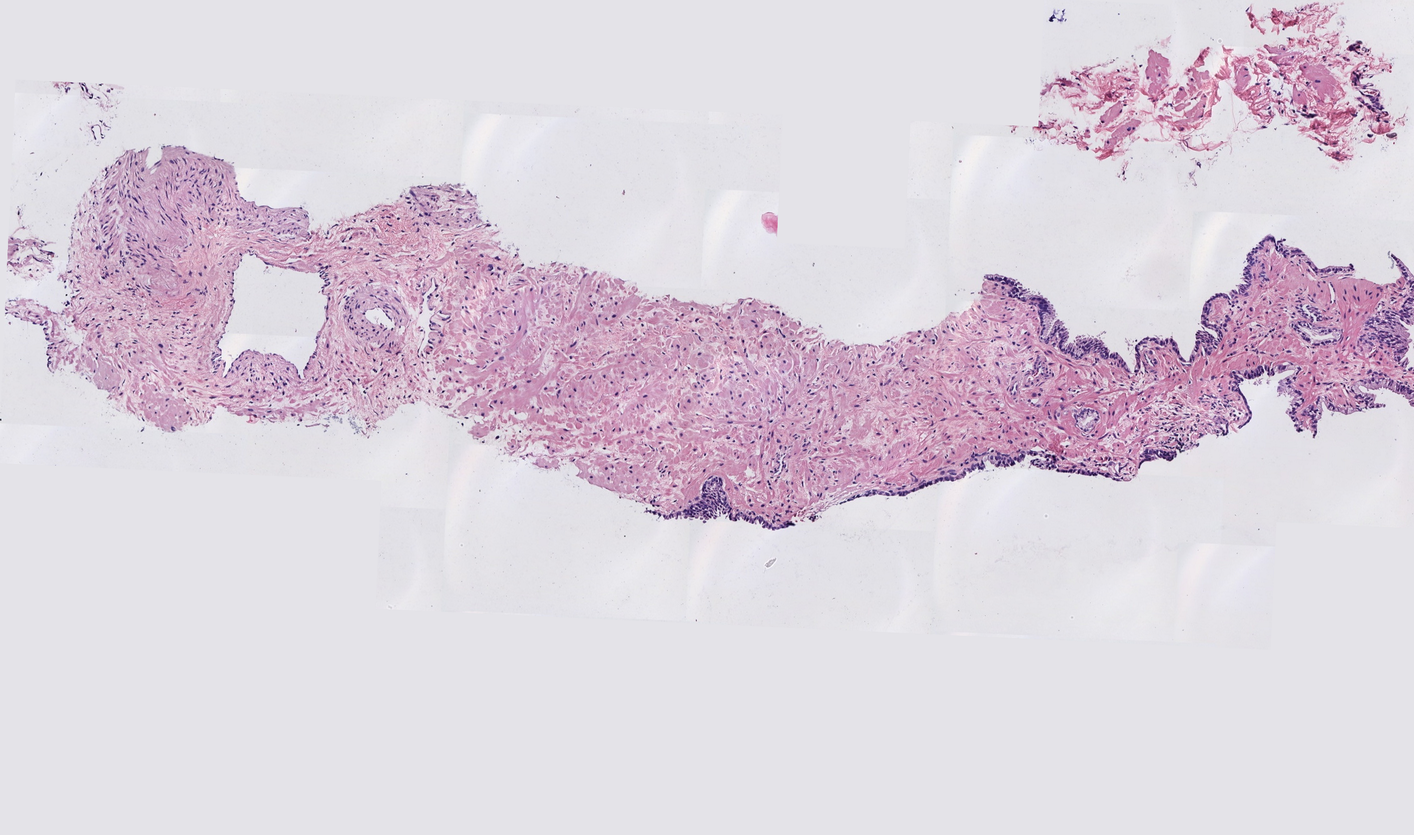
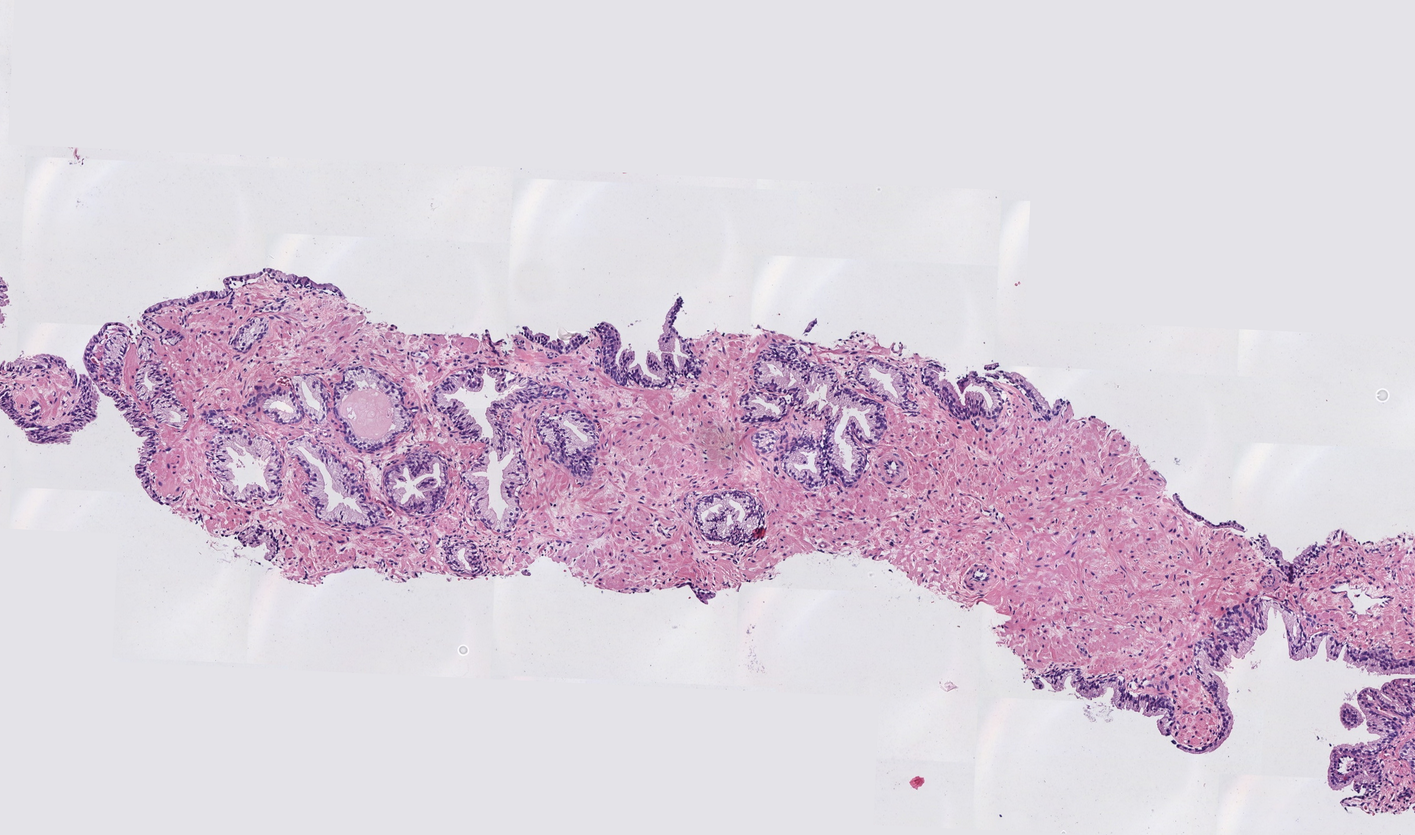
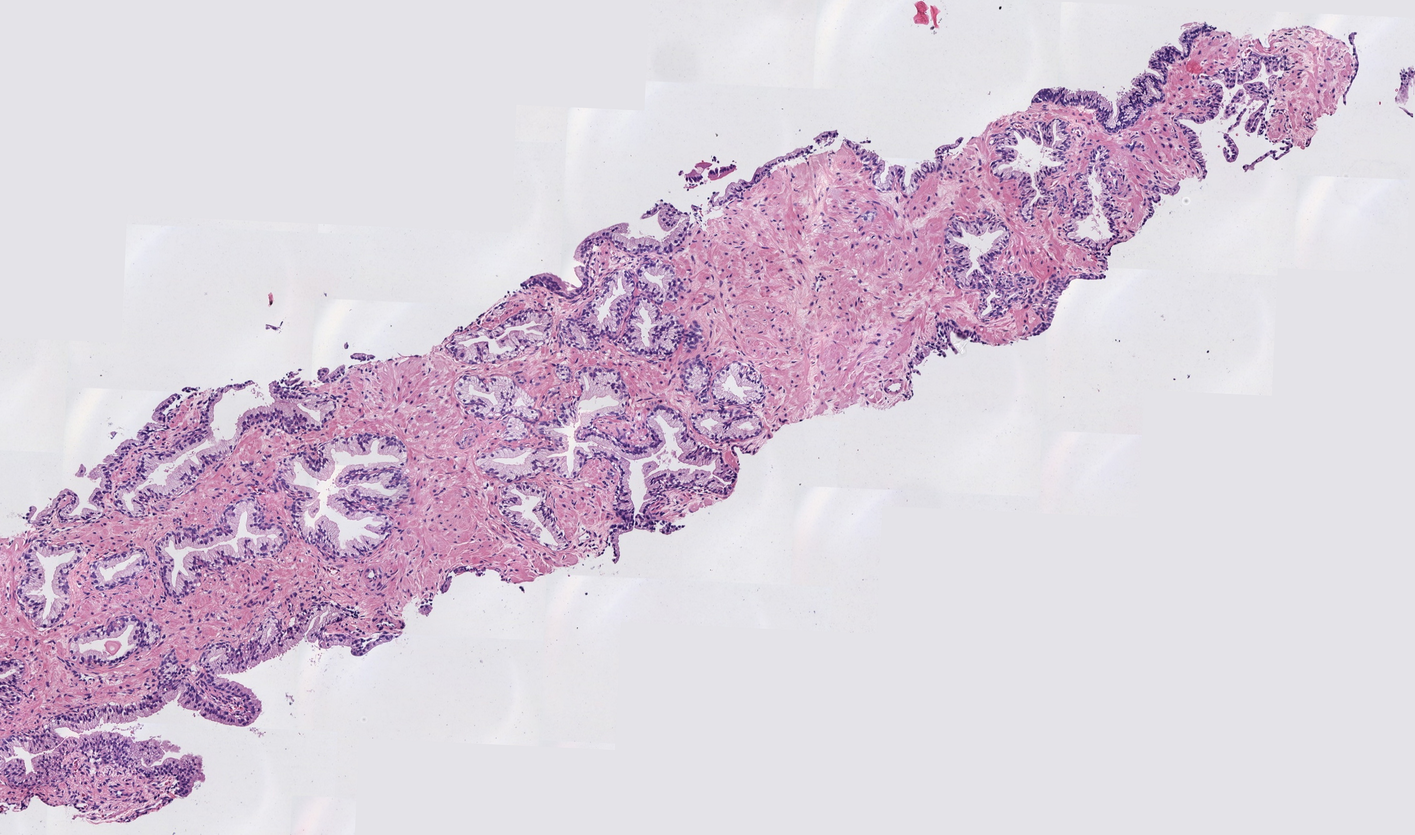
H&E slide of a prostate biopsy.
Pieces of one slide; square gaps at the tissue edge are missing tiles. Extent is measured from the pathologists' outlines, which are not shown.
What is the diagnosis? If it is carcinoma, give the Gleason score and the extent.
Diagnosis: benign prostatic tissue, negative for malignancy.